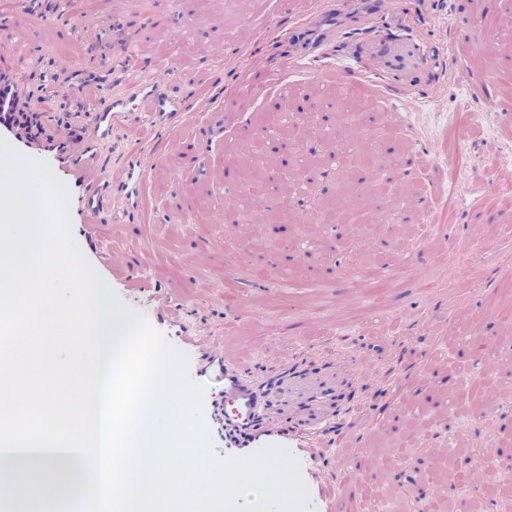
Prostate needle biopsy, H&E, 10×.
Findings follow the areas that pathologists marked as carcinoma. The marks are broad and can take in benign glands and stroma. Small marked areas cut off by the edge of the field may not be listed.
Benign prostatic tissue; no carcinoma.